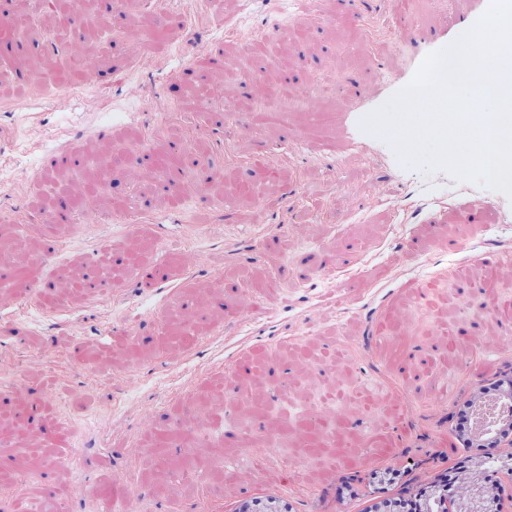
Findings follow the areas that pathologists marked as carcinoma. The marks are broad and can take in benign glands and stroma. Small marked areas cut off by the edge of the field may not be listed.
Prostate tissue from a needle core, H&E.
Prostatic adenocarcinoma, Gleason pattern 3 in under 5% of the tissue.